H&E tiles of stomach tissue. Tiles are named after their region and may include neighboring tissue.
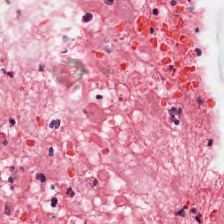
Tissue type: debris.
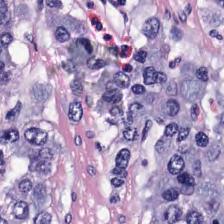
Tissue type: tumor epithelium.
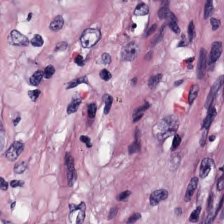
Tissue type: stroma.
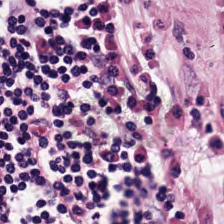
Tissue type: lymphocyte aggregate.
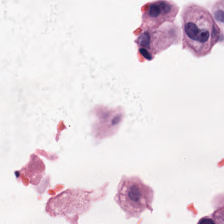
Tissue type: mucus.
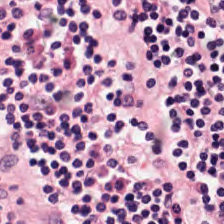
Tissue type: lymphocyte aggregate.